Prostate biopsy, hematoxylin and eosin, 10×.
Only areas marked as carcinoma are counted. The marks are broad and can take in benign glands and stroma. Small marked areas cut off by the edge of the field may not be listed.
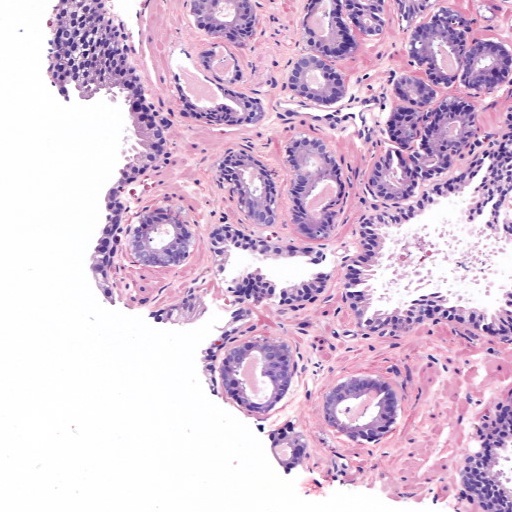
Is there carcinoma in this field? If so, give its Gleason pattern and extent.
Yes: adenocarcinoma of the prostate, Gleason pattern 3.
Pattern 3 in about 35% of the tissue.